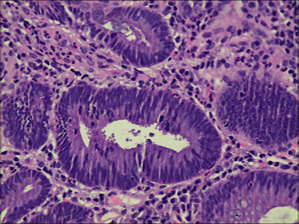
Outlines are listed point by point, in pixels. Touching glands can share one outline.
Colorectal biopsy, H&E, 400×.
The findings are those of low-grade intraepithelial neoplasia.
Epithelium:
(31, 81) (26, 88) (14, 89) (0, 98) (0, 125) (16, 147) (35, 150) (46, 139) (48, 115) (45, 111) (50, 108) (51, 89)
(41, 172) (25, 170) (0, 184) (0, 223) (16, 223) (44, 200) (50, 184)
(92, 211) (88, 207) (68, 202) (55, 203) (29, 220) (29, 223) (93, 223)
(30, 3) (37, 12) (68, 25) (85, 37) (100, 39) (106, 47) (112, 47) (138, 67) (163, 60) (174, 47) (160, 16) (147, 10) (116, 7) (105, 15) (101, 10) (85, 12) (68, 0) (31, 0)
(57, 107) (61, 167) (85, 185) (129, 189) (141, 177) (172, 183) (205, 171) (220, 156) (211, 120) (194, 101) (166, 91) (80, 82) (63, 92)
(298, 176) (266, 171) (231, 176) (202, 204) (202, 223) (298, 223)
(219, 100) (219, 115) (225, 125) (246, 131) (266, 144) (298, 135) (298, 102) (268, 73) (261, 79) (253, 73) (236, 80)